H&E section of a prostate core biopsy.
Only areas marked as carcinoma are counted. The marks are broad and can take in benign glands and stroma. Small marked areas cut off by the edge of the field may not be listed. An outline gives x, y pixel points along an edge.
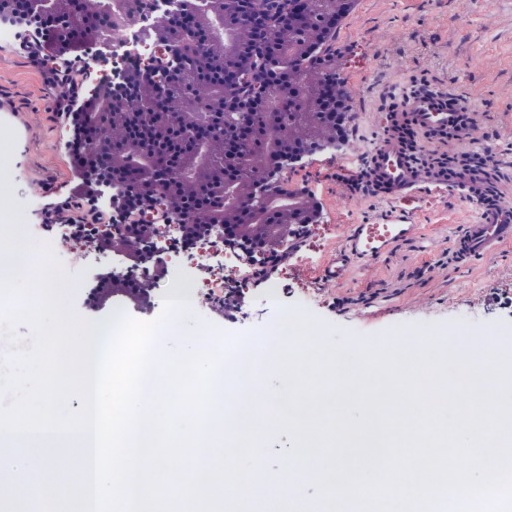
Adenocarcinoma of the prostate, Gleason pattern 4 in about 40% of the tissue.
There is a cribriform component.
Pattern 4:
0,0 0,18 47,56 98,62 72,165 120,225 165,217 189,250 220,234 244,267 294,254 320,211 308,188 276,181 349,141 349,83 316,46 356,0